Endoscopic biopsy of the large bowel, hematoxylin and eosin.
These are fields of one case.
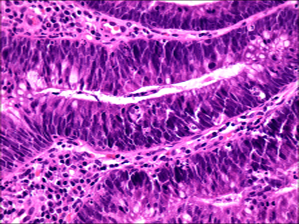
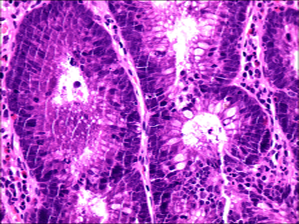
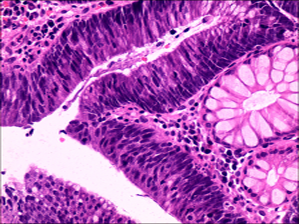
This is high-grade intraepithelial neoplasia.